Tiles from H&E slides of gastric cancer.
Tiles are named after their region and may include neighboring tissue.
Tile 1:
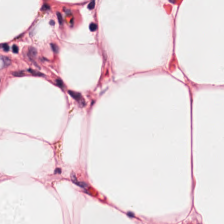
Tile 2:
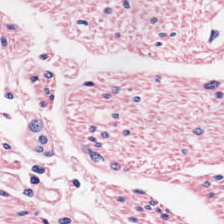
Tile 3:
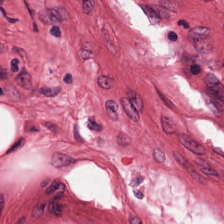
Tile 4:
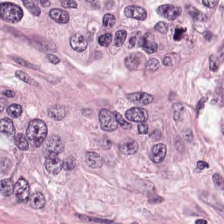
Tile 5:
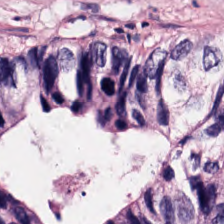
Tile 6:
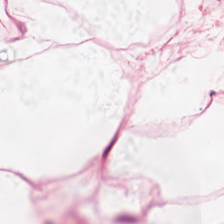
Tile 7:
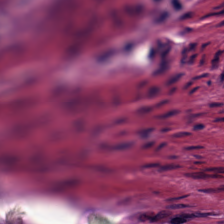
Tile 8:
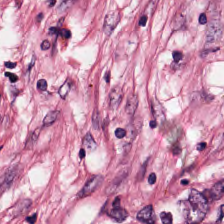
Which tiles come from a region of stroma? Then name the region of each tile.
Tile 8.
Tile 1: adipose tissue.
Tile 2: smooth muscle.
Tile 3: smooth muscle.
Tile 4: tumor epithelium.
Tile 5: tumor epithelium.
Tile 6: adipose tissue.
Tile 7: smooth muscle.
Tile 8: stroma.